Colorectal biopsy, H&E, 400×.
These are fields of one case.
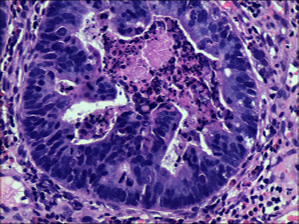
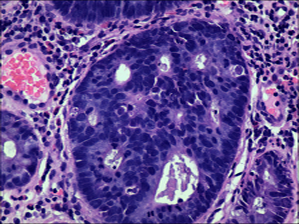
Impression: colorectal adenocarcinoma.